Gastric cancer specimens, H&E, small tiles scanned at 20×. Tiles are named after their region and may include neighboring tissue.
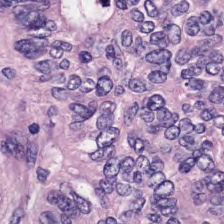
Tissue type: tumor epithelium.
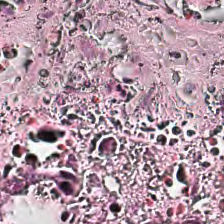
Tissue type: debris.
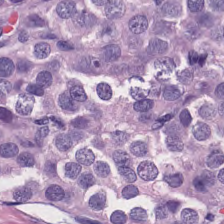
Tissue type: tumor epithelium.
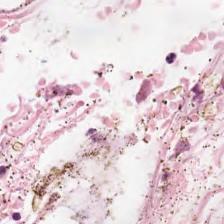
Tissue type: debris.